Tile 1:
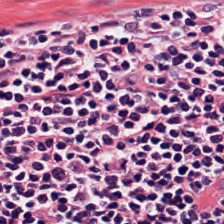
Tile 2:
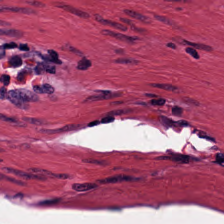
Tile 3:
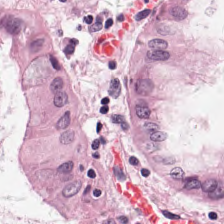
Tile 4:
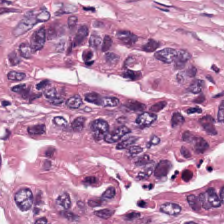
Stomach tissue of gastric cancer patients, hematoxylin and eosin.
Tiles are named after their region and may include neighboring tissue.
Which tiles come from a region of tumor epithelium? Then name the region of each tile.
Tile 4.
Tile 1: lymphocyte aggregate.
Tile 2: muscle.
Tile 3: normal mucosa.
Tile 4: tumor epithelium.